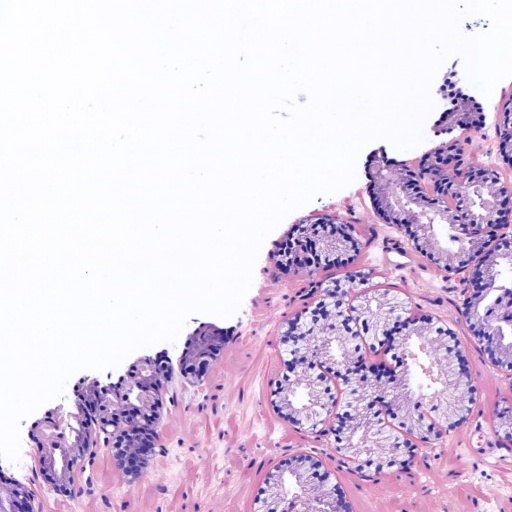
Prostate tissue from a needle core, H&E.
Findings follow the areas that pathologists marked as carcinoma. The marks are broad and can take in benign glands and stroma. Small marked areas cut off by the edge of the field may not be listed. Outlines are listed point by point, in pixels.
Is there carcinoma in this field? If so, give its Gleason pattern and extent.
Yes: adenocarcinoma of the prostate, Gleason pattern 3.
Pattern 3 in about 90% of the tissue.
Pattern 3:
511,98 420,158 367,152 360,185 263,254 246,316 74,380 23,424 25,471 0,462 0,511 111,479 159,511 366,511 375,472 455,429 511,455